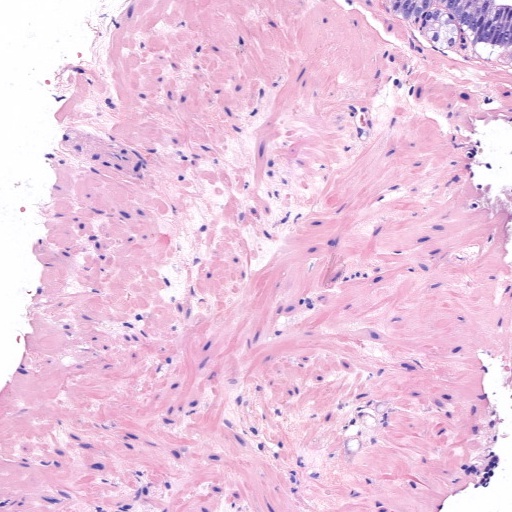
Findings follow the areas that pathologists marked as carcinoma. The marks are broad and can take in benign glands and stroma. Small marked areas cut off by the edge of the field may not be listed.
Prostate biopsy, hematoxylin and eosin, 10×.
Adenocarcinoma, Gleason pattern 4 in under 5% of the tissue.